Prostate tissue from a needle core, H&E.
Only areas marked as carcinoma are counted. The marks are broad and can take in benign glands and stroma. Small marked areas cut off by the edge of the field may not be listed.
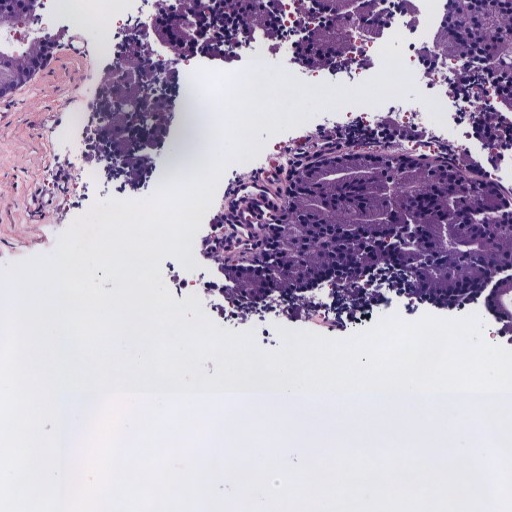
Prostatic adenocarcinoma, Gleason pattern 4 in about 70% of the tissue.
Cribriform glands are present.